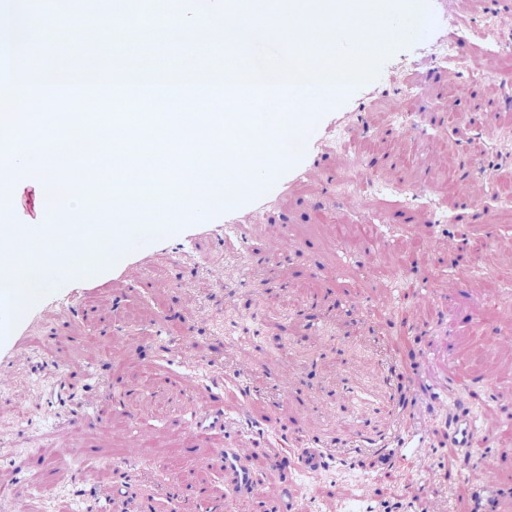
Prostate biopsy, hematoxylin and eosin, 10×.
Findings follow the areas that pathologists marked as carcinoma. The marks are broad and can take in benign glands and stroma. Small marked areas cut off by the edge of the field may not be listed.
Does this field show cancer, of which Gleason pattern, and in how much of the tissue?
No carcinoma. Benign prostate.